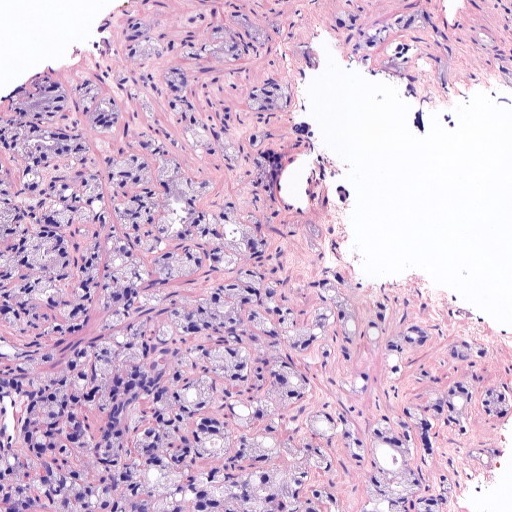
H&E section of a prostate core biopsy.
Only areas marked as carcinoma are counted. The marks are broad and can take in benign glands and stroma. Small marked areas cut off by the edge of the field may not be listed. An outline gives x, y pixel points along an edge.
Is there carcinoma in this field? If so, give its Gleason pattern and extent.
Yes: prostatic adenocarcinoma, Gleason patterns 5 and 4.
Pattern 5 in about 25% and pattern 4 in about 5% of the tissue.
Pattern 5:
0,375 1,391 19,404 21,423 14,451 0,439 0,511 125,511 123,499 106,492 102,466 92,455 92,416 40,376
42,74 11,92 0,116 0,332 66,341 96,313 103,331 172,304 187,286 159,279 150,255 160,243 152,163 136,151 110,162 78,142 63,87
311,477 300,472 282,477 274,470 245,472 200,487 191,511 217,511 219,507 224,511 299,511 298,498
Pattern 4:
306,373 298,364 286,362 270,373 258,395 233,394 224,379 204,370 175,372 161,379 152,391 152,420 130,435 140,461 137,476 142,492 152,501 173,497 200,464 224,460 239,432 249,437 278,410 306,393